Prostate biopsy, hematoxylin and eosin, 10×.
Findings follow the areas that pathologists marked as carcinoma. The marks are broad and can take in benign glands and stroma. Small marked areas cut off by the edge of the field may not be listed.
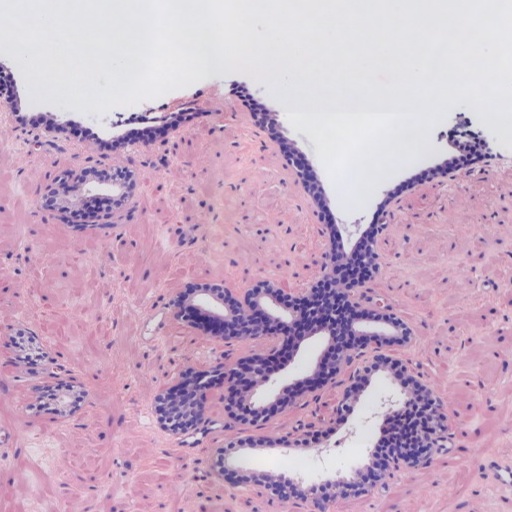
No carcinoma. Benign prostate.